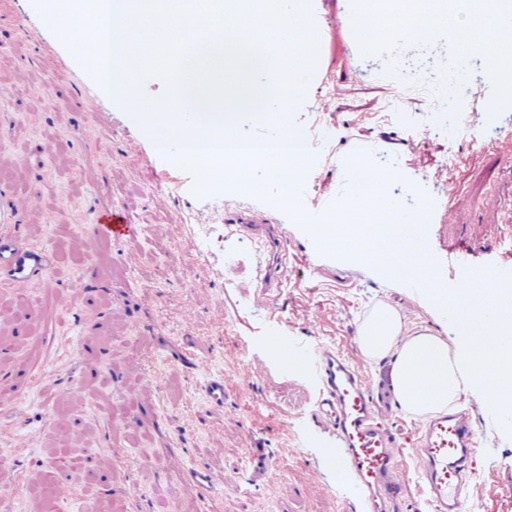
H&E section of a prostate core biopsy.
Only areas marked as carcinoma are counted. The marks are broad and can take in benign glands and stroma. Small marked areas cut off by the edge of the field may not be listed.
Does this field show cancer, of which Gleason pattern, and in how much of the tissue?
No carcinoma. Benign prostate.